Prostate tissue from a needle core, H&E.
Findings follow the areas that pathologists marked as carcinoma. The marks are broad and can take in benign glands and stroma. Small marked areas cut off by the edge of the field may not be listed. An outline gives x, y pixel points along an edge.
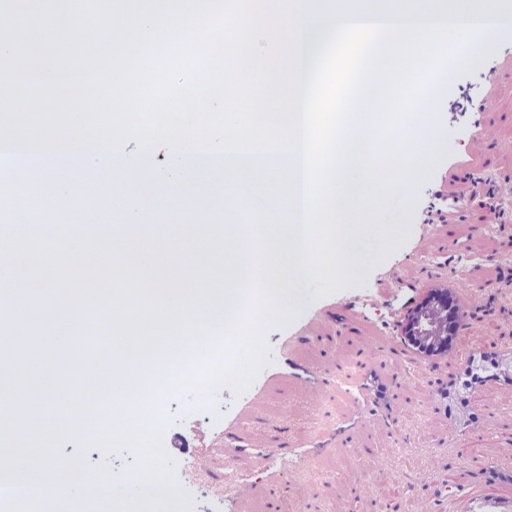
Adenocarcinoma of the prostate, Gleason pattern 3 in about 10% of the tissue.
Pattern 3:
472,282 450,284 430,299 398,355 396,371 401,382 436,372 467,353 495,358 511,371 511,351 481,335 481,294
511,476 491,476 457,488 447,511 511,511